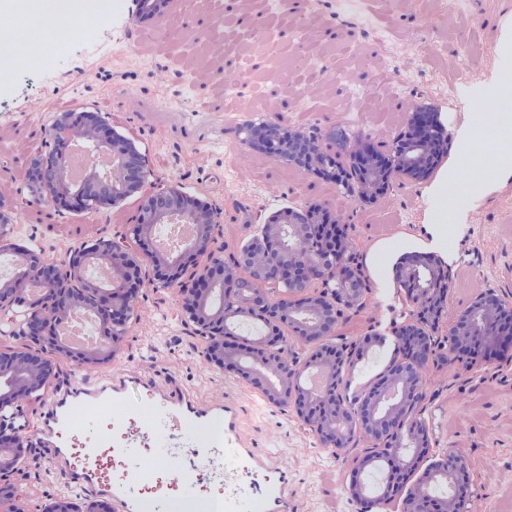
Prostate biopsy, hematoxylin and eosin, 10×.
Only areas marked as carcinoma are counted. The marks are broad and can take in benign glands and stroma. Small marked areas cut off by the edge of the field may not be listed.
Prostatic adenocarcinoma, Gleason pattern 3 in about 65% of the tissue.